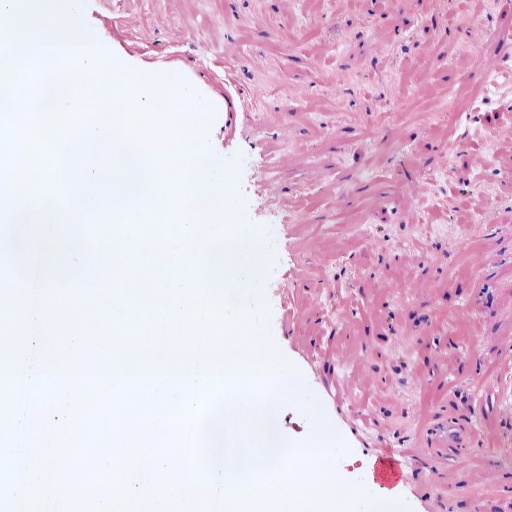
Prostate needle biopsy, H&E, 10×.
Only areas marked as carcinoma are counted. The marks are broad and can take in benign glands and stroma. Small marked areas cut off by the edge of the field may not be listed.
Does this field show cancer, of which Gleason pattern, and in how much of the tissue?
No carcinoma. Benign prostate.